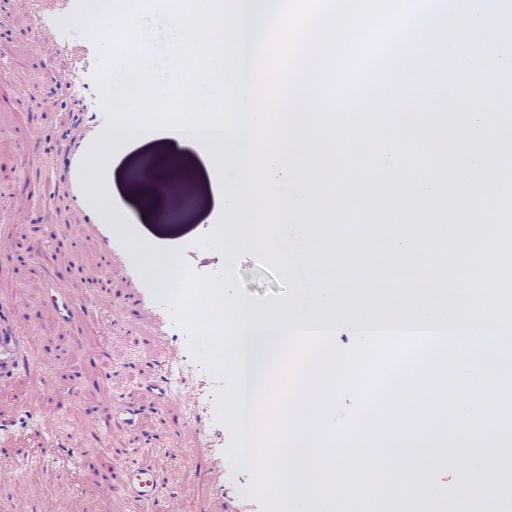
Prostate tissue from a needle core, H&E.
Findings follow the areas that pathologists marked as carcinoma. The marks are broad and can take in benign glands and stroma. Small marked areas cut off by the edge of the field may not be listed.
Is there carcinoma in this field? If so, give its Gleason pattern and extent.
No carcinoma. Benign prostate.